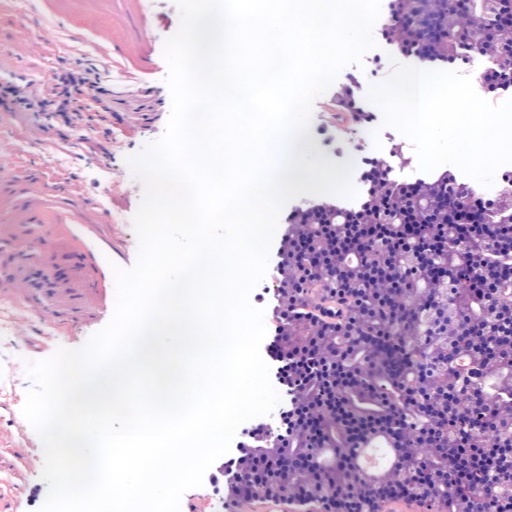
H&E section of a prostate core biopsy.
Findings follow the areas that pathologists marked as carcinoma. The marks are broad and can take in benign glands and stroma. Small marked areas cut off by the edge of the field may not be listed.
Adenocarcinoma, Gleason pattern 4 in about 50% of the tissue.
There is a cribriform component.